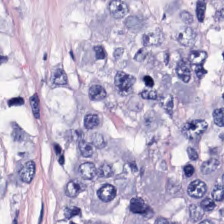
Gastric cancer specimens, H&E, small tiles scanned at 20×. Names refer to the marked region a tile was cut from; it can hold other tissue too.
Tissue class: tumor epithelium.